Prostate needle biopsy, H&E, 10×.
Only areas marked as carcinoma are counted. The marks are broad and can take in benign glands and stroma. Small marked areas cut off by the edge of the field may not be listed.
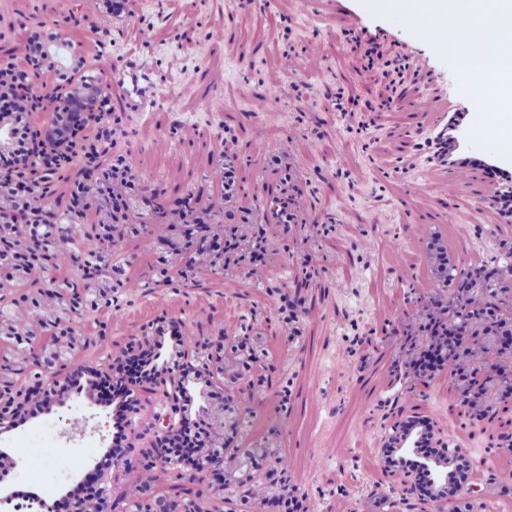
Diagnosis: adenocarcinoma
Gleason pattern 5: about 5% of the tissue
Gleason pattern 4: under 5% of the tissue